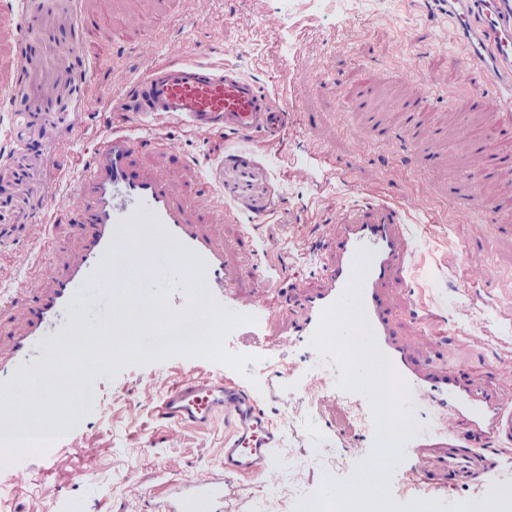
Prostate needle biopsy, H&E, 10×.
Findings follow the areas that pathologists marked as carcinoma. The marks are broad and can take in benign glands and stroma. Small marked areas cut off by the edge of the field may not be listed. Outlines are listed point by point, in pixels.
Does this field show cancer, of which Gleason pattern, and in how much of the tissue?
Benign prostatic tissue; no carcinoma.